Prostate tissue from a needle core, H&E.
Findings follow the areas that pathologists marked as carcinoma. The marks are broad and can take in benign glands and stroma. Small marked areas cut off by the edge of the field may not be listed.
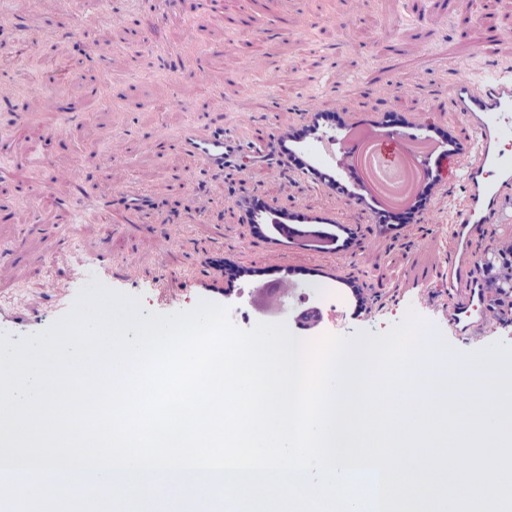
Diagnosis: adenocarcinoma
Gleason pattern 4: under 5% of the tissue